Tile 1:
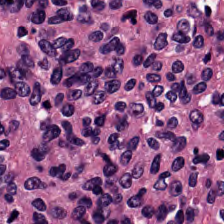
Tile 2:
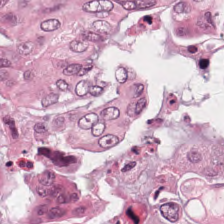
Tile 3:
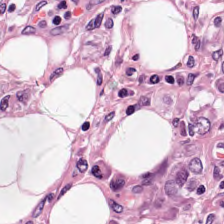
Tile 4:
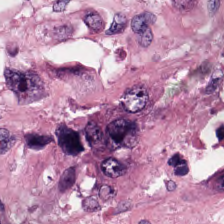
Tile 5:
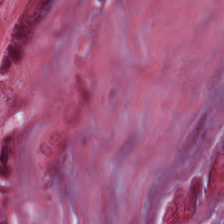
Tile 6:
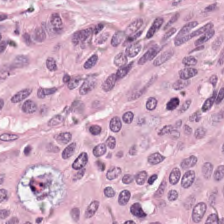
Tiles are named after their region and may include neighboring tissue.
Gastric cancer specimens, H&E, small tiles scanned at 20×.
Tile 1: tumor epithelium.
Tile 2: tumor epithelium.
Tile 3: adipose tissue.
Tile 4: tumor epithelium.
Tile 5: stroma.
Tile 6: tumor epithelium.